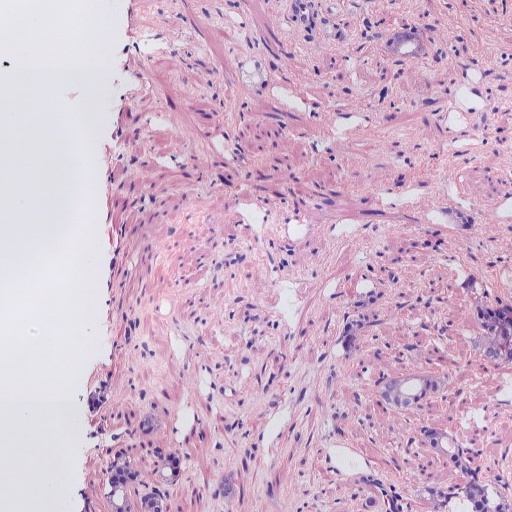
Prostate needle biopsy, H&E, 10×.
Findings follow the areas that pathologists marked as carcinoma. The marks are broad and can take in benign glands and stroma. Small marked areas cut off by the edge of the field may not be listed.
Adenocarcinoma of the prostate, Gleason pattern 3 in about 15% of the tissue.